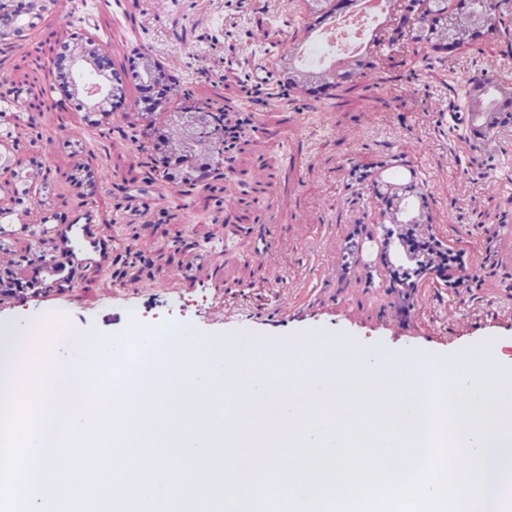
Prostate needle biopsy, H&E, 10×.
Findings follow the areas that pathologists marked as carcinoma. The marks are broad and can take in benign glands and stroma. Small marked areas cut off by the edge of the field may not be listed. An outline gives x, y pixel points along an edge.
Prostatic adenocarcinoma, Gleason pattern 4 in nearly all of the tissue.
Pattern 4:
0,0 0,302 511,317 511,0